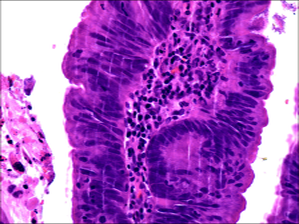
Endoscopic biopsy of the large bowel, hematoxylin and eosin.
Impression: high-grade intraepithelial neoplasia.